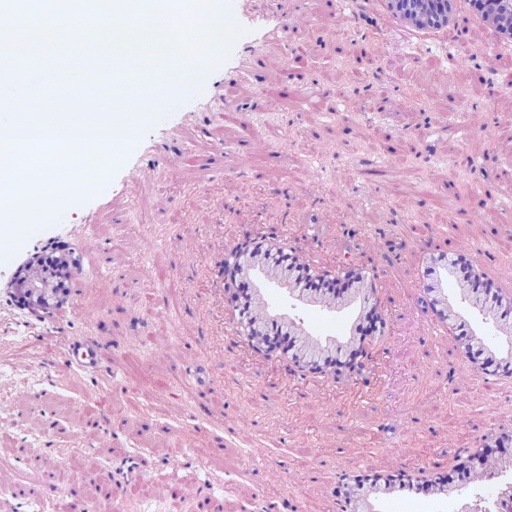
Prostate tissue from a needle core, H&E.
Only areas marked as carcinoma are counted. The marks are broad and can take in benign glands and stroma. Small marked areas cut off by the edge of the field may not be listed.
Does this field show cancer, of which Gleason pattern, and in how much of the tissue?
Benign prostatic tissue; no carcinoma.